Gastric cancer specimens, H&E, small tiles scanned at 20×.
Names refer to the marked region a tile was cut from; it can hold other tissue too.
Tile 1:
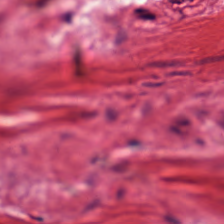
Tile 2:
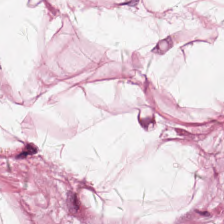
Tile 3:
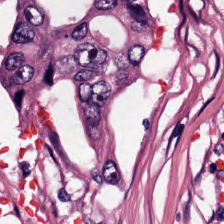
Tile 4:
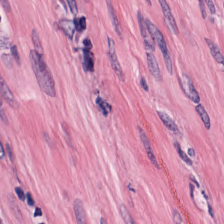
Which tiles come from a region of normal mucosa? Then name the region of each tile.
None of them.
Tile 1: muscle.
Tile 2: adipose tissue.
Tile 3: tumor epithelium.
Tile 4: muscle.